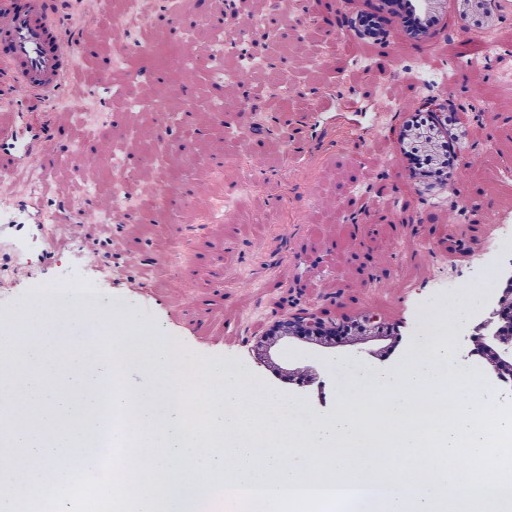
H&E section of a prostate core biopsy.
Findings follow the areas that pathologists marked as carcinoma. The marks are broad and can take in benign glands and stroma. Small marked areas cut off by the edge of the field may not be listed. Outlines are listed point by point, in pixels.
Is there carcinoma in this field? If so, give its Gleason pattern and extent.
No carcinoma. Benign prostate.